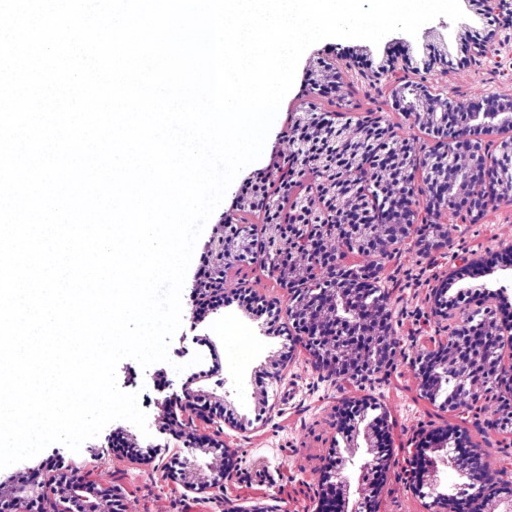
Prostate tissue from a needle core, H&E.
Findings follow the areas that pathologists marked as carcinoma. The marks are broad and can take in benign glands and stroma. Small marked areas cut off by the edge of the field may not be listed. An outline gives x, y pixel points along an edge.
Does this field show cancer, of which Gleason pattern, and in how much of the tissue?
Yes: adenocarcinoma of the prostate, Gleason pattern 4.
Pattern 4 in about 50% of the tissue.
Pattern 4:
315,55 275,152 208,240 194,301 211,291 273,293 310,359 342,389 370,392 412,369 425,413 467,408 511,455 511,349 498,304 481,298 441,317 432,300 442,273 511,244 511,95 457,96 411,77 366,94